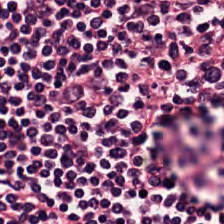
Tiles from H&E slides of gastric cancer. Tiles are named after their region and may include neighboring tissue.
Tissue class: lymphocyte aggregate.
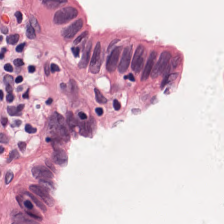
Tissue class: normal gastric mucosa.
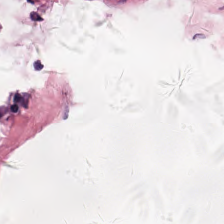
Tissue class: mucin.
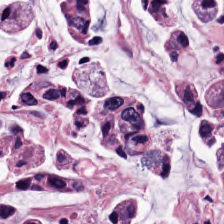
Tissue class: tumor epithelium.